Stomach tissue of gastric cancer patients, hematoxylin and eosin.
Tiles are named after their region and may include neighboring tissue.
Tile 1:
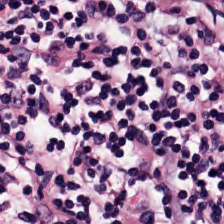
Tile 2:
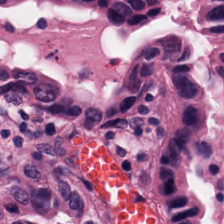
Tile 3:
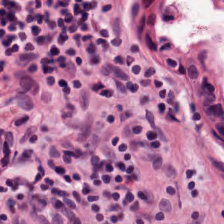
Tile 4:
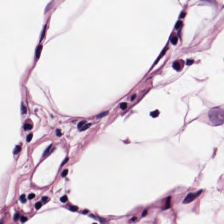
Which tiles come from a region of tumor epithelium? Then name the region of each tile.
Tile 2.
Tile 1: lymphocyte aggregate.
Tile 2: tumor epithelium.
Tile 3: lymphocyte aggregate.
Tile 4: adipose tissue.